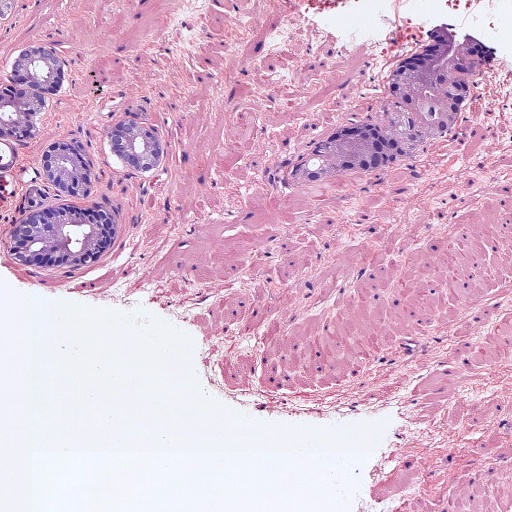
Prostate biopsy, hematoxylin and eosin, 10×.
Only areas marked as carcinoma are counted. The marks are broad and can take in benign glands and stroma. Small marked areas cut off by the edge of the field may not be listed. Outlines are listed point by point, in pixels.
Adenocarcinoma of the prostate, Gleason pattern 3 in about 10% of the tissue.
Pattern 3:
0,0 0,78 14,85 12,93 0,100 0,218 49,196 79,189 131,192 159,177 164,168 161,149 164,151 163,125 149,115 134,112 97,130 60,124 56,96 64,68 63,51 51,41 17,44 9,32 15,5 12,0